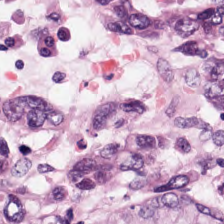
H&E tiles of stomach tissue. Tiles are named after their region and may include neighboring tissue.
Tumor epithelium.
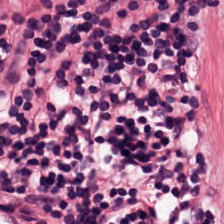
Lymphocyte aggregate.
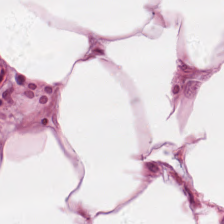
Adipose tissue.
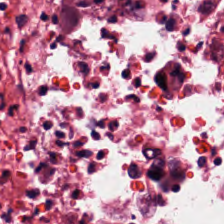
Debris.